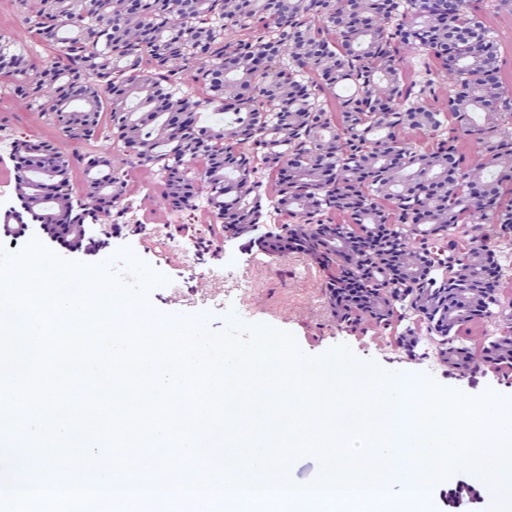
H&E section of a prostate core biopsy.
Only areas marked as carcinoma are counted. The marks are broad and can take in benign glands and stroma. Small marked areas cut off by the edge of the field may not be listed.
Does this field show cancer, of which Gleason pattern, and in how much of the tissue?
Yes: adenocarcinoma, Gleason pattern 4.
Pattern 4 in nearly all of the tissue.